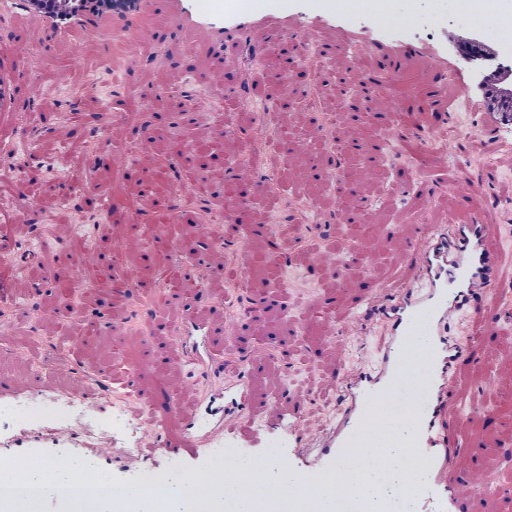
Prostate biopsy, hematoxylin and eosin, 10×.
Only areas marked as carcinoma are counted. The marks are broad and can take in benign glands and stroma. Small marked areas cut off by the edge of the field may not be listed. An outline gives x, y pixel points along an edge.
Benign prostatic tissue; no carcinoma.